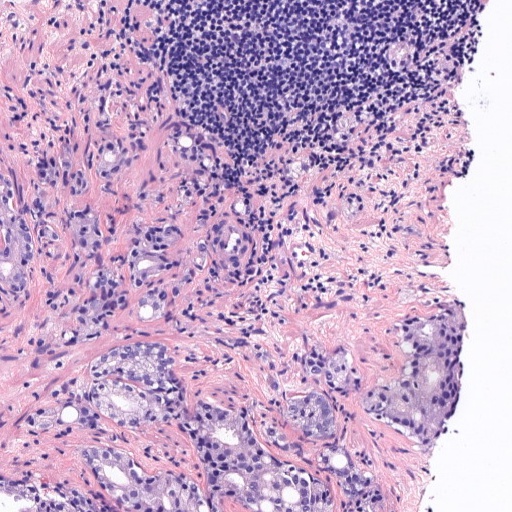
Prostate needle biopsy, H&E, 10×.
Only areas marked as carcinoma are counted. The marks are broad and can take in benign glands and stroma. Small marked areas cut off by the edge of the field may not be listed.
Adenocarcinoma of the prostate, Gleason pattern 4 in about 15% of the tissue.